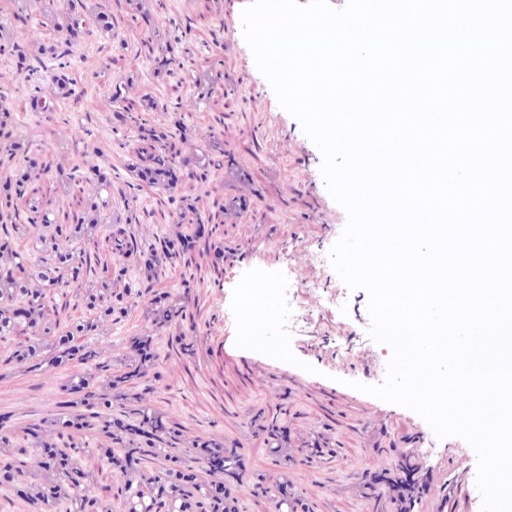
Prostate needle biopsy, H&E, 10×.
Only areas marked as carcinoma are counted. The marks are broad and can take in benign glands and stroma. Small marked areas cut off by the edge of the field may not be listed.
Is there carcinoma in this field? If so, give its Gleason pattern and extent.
Yes: prostatic adenocarcinoma, Gleason pattern 5.
Pattern 5 in about 45% of the tissue.